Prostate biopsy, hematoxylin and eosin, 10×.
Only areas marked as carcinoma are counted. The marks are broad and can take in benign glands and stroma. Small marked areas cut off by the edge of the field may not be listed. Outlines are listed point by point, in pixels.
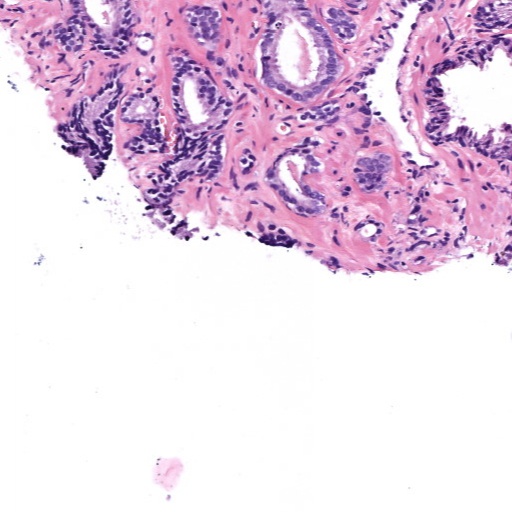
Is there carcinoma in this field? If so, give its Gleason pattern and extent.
Yes: adenocarcinoma of the prostate, Gleason pattern 3.
Pattern 3 in about 20% of the tissue.
Pattern 3:
(53, 21) (50, 35) (64, 56) (82, 54) (87, 43) (104, 60) (120, 59) (127, 54) (133, 62) (138, 85) (129, 92) (119, 112) (120, 123) (152, 125) (166, 121) (199, 140) (226, 127) (234, 118) (237, 106) (222, 91) (206, 62) (180, 44) (158, 48) (155, 33) (138, 27) (142, 16) (138, 0) (98, 0) (97, 8) (90, 8) (89, 0) (69, 0) (68, 20)
(372, 0) (262, 0) (262, 13) (268, 20) (260, 46) (262, 84) (292, 96) (297, 111) (322, 95) (341, 72) (343, 50) (337, 34) (320, 19) (318, 4) (327, 1) (346, 10) (363, 11)
(293, 128) (292, 143) (272, 159) (263, 175) (263, 183) (277, 196) (288, 212) (303, 219) (320, 218) (328, 212) (332, 204) (327, 196) (313, 190) (305, 180) (307, 176) (321, 176) (325, 172) (326, 164) (322, 158) (317, 157) (316, 151) (323, 147) (327, 140) (322, 135) (303, 138)